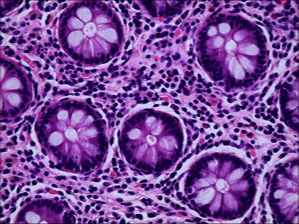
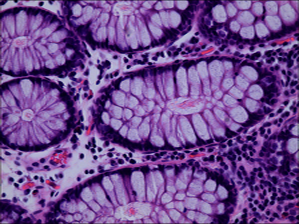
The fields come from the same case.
H&E section of a colorectal biopsy at high power.
Findings: benign colorectal glands without dysplasia.